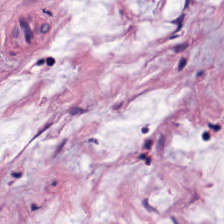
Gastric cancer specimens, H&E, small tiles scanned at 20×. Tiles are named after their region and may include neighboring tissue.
Stroma.